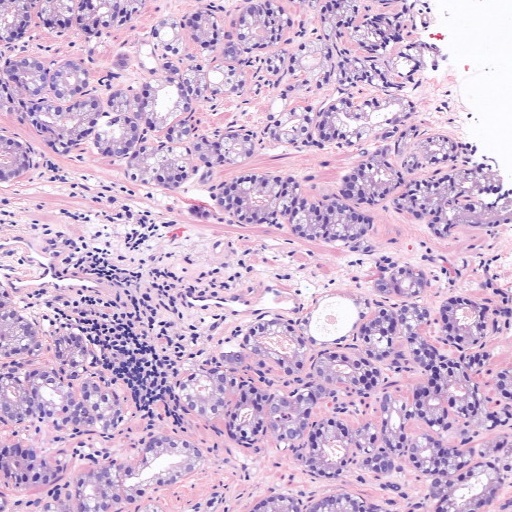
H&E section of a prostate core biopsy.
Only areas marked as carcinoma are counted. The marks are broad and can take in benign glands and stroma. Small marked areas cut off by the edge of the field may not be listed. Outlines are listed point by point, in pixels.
Prostatic adenocarcinoma, Gleason pattern 3 in about 80% of the tissue.
Pattern 3:
511,273 386,246 348,346 309,359 255,315 195,348 137,425 0,266 0,511 511,511 511,291 479,274
0,0 0,186 116,180 286,248 511,232 433,0